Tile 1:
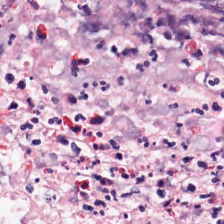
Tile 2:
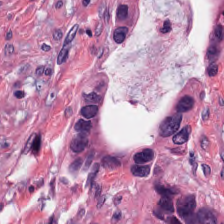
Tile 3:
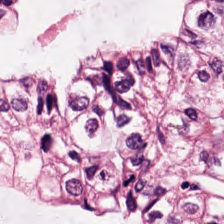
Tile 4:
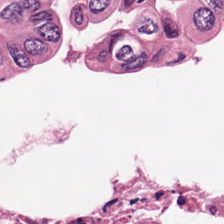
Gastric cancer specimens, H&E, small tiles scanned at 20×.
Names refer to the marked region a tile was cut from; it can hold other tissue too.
Tile 1: debris.
Tile 2: tumor epithelium.
Tile 3: tumor epithelium.
Tile 4: tumor epithelium.